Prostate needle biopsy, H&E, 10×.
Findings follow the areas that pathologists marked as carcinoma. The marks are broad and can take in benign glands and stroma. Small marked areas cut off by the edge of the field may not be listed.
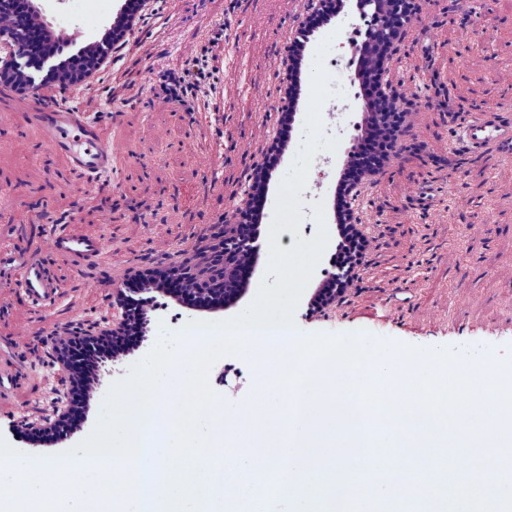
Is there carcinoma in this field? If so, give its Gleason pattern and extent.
Benign prostatic tissue; no carcinoma.